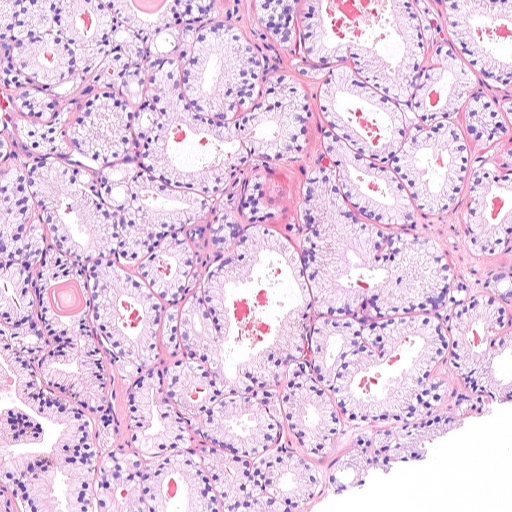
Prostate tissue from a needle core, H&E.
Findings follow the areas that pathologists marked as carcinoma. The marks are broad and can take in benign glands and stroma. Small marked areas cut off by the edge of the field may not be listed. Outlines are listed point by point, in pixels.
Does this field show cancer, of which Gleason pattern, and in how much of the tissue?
Yes: adenocarcinoma, Gleason pattern 3.
Pattern 3 in nearly all of the tissue.
Pattern 3:
0,0 7,511 58,511 55,473 77,511 160,511 181,478 203,511 298,511 356,434 453,389 511,400 511,65 478,58 511,0 221,0 165,46 87,0